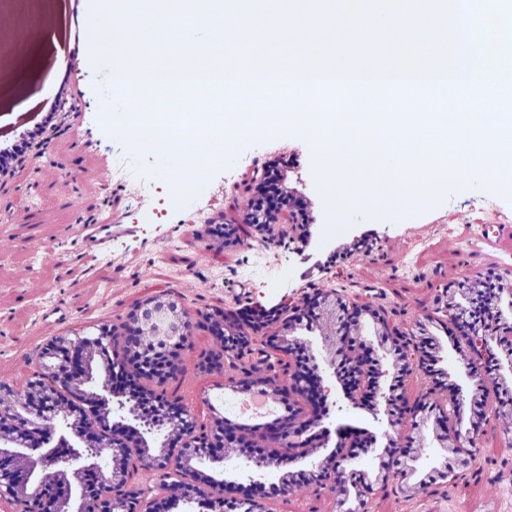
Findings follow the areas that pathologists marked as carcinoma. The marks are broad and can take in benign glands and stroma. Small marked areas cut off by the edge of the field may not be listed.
H&E section of a prostate core biopsy.
No carcinoma. Benign prostate.